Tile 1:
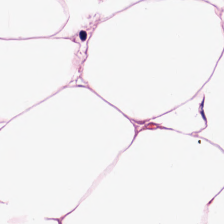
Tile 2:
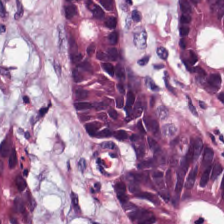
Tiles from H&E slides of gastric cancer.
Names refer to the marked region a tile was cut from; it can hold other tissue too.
Tile 1: adipose tissue.
Tile 2: tumor epithelium.